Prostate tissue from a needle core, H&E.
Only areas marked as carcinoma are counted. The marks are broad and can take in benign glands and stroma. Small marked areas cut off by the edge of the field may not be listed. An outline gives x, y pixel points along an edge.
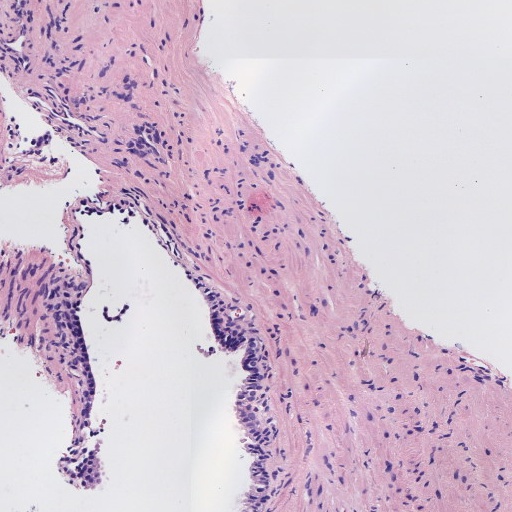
No carcinoma. Benign prostate.